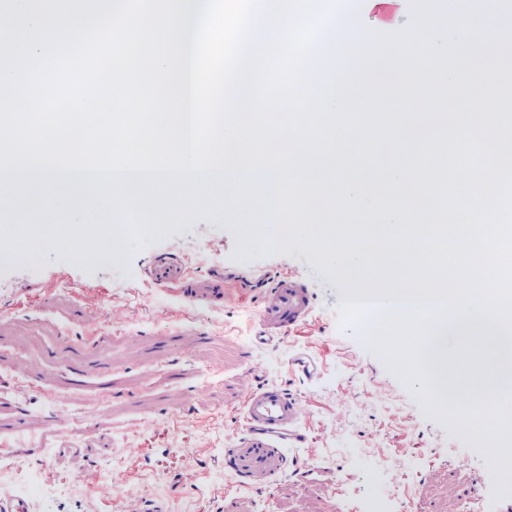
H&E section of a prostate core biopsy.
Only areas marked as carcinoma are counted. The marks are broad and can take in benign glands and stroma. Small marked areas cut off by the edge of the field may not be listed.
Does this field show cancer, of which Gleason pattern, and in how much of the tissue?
No carcinoma. Benign prostate.